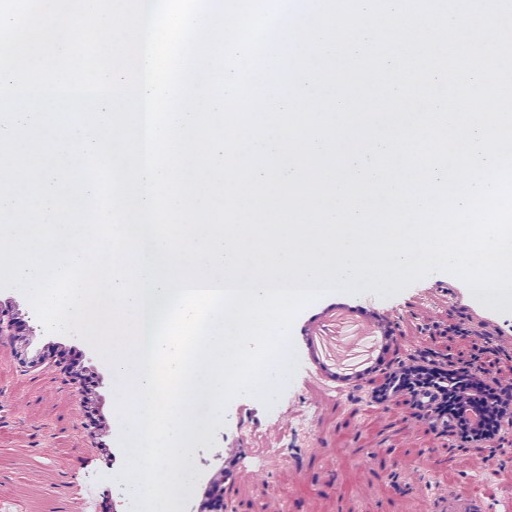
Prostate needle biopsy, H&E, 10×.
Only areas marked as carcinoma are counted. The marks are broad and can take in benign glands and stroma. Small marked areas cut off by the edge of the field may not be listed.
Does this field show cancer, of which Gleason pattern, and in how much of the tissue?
Benign prostatic tissue; no carcinoma.